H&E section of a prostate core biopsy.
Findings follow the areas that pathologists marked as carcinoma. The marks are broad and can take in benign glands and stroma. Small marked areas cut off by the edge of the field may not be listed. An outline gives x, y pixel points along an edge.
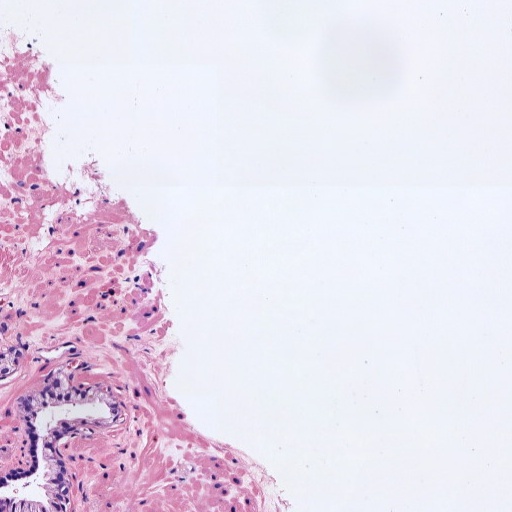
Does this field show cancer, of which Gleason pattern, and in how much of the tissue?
Benign prostatic tissue; no carcinoma.